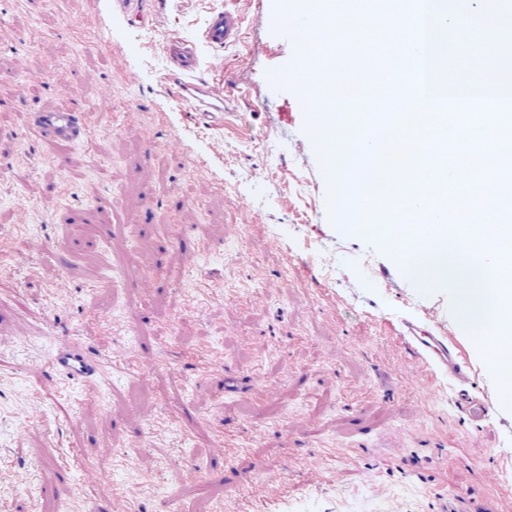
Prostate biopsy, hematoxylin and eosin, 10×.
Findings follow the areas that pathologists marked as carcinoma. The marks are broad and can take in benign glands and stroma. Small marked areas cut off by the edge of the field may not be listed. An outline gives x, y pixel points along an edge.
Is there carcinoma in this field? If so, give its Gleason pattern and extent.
Benign prostatic tissue; no carcinoma.